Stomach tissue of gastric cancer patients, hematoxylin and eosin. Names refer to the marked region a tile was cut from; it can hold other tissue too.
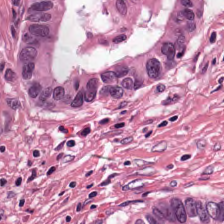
Region of tumor epithelium.
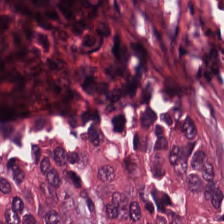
Region of tumor epithelium.